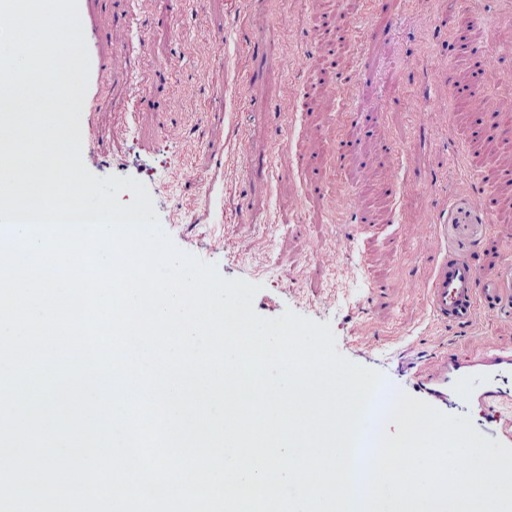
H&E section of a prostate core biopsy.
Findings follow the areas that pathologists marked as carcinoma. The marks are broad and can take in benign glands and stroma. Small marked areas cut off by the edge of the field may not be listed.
Benign prostatic tissue; no carcinoma.